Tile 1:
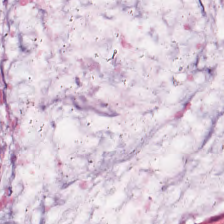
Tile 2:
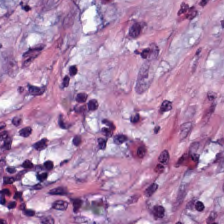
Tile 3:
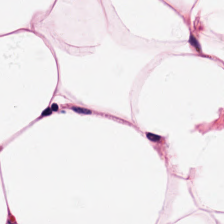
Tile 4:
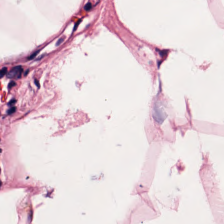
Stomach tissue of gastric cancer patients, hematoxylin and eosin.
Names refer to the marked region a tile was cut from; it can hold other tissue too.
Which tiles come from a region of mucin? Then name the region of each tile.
Tile 1.
Tile 1: mucin.
Tile 2: stroma.
Tile 3: adipose tissue.
Tile 4: adipose tissue.